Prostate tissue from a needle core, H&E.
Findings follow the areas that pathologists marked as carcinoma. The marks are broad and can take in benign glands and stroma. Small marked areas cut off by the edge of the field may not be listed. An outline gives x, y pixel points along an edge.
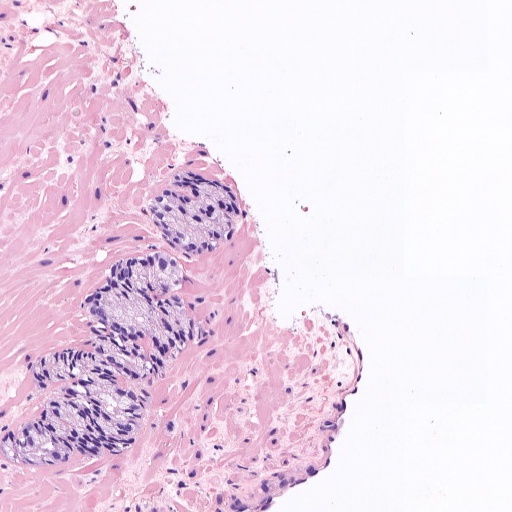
Prostatic adenocarcinoma, Gleason pattern 4 in about 25% of the tissue.
Pattern 4:
222,181 205,173 180,172 173,187 161,188 141,206 139,215 158,247 109,261 102,284 80,295 78,313 92,334 90,343 61,345 32,363 28,377 33,385 60,386 39,413 0,433 0,460 6,468 58,467 74,451 98,464 104,453 124,458 137,446 145,430 150,390 179,354 209,335 205,324 185,319 178,296 181,267 226,249 246,222 235,194